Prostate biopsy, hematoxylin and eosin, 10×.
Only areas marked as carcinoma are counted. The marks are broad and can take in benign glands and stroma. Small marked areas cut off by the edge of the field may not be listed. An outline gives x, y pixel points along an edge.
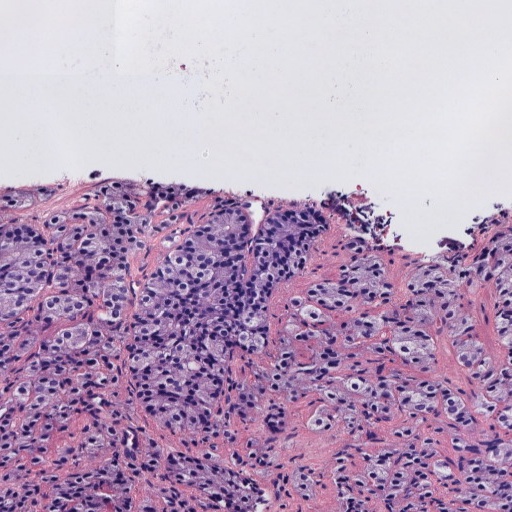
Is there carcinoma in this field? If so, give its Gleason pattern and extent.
Yes: adenocarcinoma, Gleason pattern 5.
Pattern 5 in nearly all of the tissue.
Pattern 5:
0,197 0,511 511,511 511,220 398,257 244,202